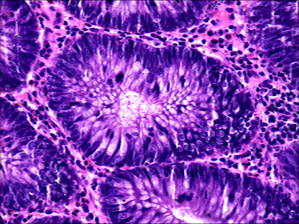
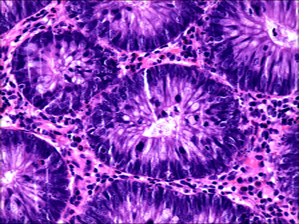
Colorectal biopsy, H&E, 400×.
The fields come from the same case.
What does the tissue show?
Low-grade intraepithelial neoplasia.